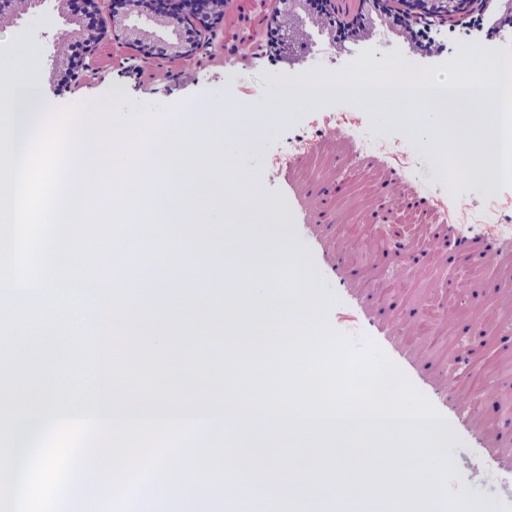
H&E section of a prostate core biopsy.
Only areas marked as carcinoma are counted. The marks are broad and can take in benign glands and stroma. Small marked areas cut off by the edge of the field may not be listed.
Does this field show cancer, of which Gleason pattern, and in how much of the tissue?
Benign prostatic tissue; no carcinoma.